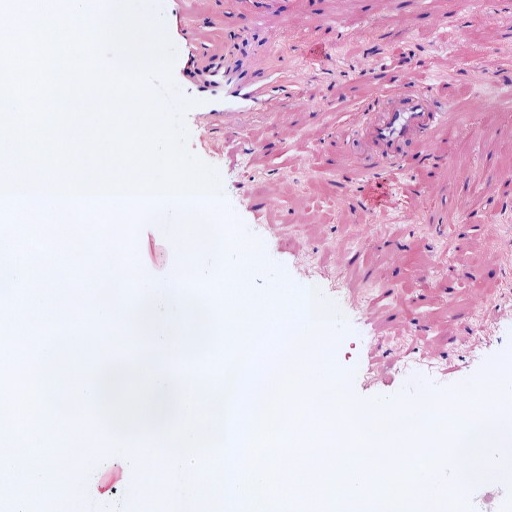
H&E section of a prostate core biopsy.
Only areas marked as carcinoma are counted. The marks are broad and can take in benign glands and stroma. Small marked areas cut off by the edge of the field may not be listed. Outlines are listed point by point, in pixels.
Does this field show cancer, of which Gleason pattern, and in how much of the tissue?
Benign prostatic tissue; no carcinoma.